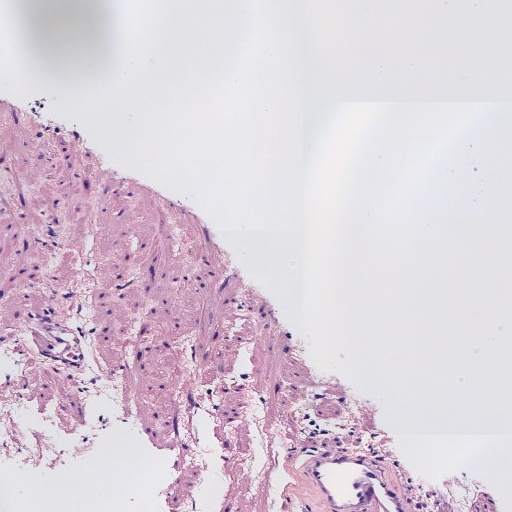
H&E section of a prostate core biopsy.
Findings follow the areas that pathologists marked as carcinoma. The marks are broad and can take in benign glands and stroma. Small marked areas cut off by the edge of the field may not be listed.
Benign prostatic tissue; no carcinoma.